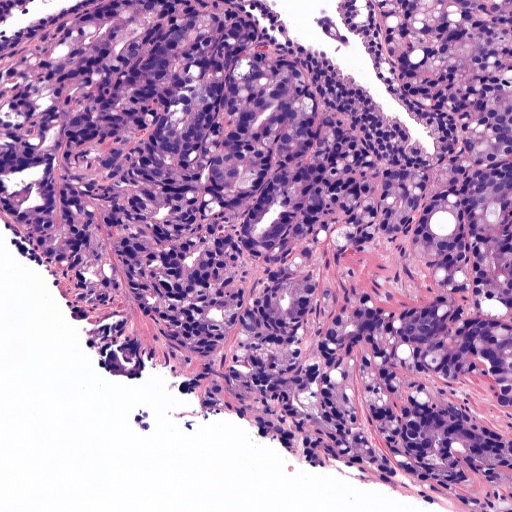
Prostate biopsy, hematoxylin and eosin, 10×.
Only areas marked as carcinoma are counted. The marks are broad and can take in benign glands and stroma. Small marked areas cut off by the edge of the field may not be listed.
Diagnosis: adenocarcinoma of the prostate
Gleason pattern 4: about 35% of the tissue